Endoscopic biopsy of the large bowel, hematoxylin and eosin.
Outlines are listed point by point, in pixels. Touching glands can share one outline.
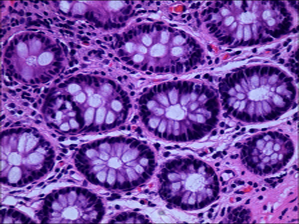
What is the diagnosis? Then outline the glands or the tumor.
Bland colorectal crypts without dysplasia.
Crypts:
35,128 11,128 0,132 0,183 23,186 52,167 55,156 48,142
0,210 0,223 35,223 35,221 22,211 14,209
20,33 11,40 4,62 6,74 20,83 47,82 60,71 63,57 60,48 44,34
41,95 41,114 59,133 107,130 125,119 130,106 127,93 112,81 84,74 45,88
44,199 42,223 100,223 104,212 99,197 81,187 61,187
53,0 54,11 63,19 81,19 106,29 123,26 135,10 132,0
145,141 129,135 106,136 83,144 75,165 92,183 127,190 151,175 156,165
108,223 150,223 141,214 135,212 129,213 123,212 119,214 115,219 110,220
113,36 122,59 147,73 180,73 184,66 189,70 200,61 202,50 191,36 162,22 144,23
136,100 135,107 146,127 171,141 200,138 216,123 218,104 204,84 162,82 145,88
212,168 191,155 168,160 158,176 162,185 159,194 167,207 179,205 183,209 198,209 215,200 218,184
202,12 206,26 221,44 230,47 262,44 291,29 290,15 281,0 209,0
292,78 268,65 233,69 219,83 223,115 244,121 276,119 292,104
287,135 266,132 247,138 240,151 242,163 256,174 266,175 280,171 293,151